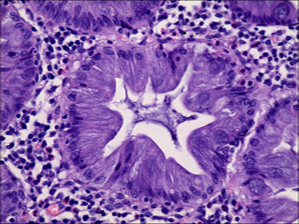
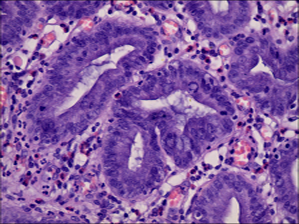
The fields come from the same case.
Endoscopic biopsy of the large bowel, hematoxylin and eosin.
Diagnosis: serrated adenoma.